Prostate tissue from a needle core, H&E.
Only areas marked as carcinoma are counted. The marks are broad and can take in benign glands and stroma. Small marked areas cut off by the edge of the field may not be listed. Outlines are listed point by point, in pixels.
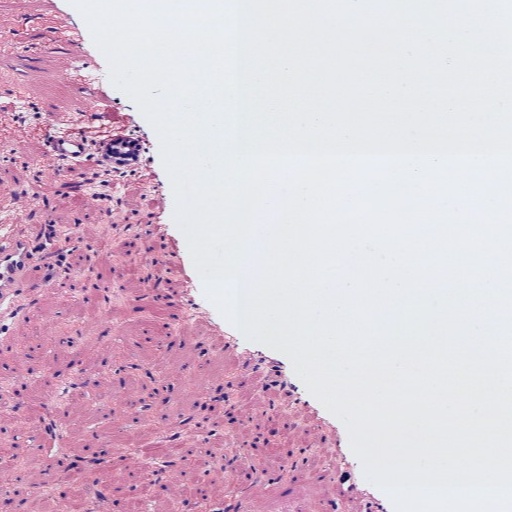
Benign prostatic tissue; no carcinoma.